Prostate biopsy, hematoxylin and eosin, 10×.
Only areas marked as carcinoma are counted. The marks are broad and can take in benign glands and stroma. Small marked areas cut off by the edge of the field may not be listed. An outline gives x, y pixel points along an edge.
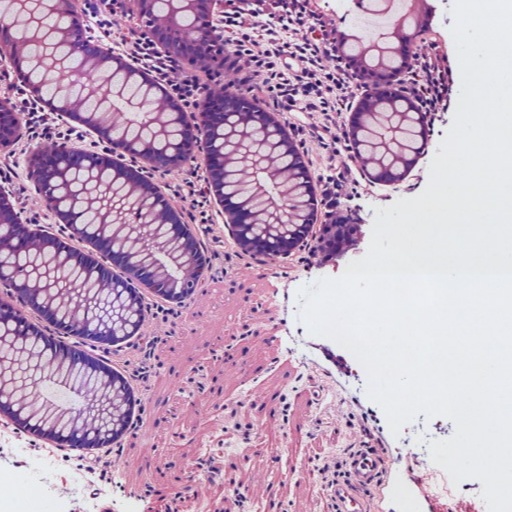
Benign prostatic tissue; no carcinoma.